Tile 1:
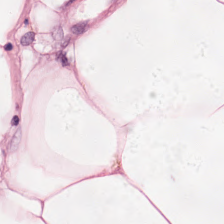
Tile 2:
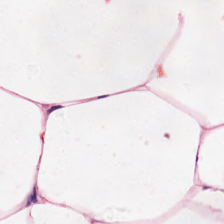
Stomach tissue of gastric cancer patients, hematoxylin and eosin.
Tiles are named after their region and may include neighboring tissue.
Tile 1: adipose tissue.
Tile 2: adipose tissue.